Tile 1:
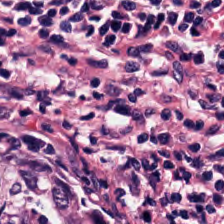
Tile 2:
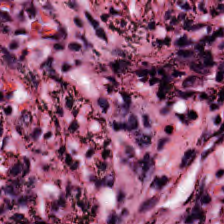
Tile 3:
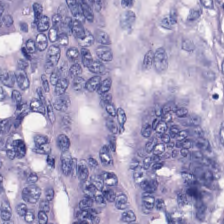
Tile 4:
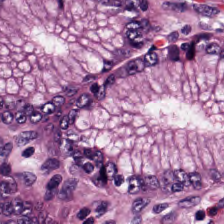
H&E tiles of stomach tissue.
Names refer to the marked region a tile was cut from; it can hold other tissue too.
Tile 1: lymphocyte aggregate.
Tile 2: tumor epithelium.
Tile 3: tumor epithelium.
Tile 4: normal mucosa.